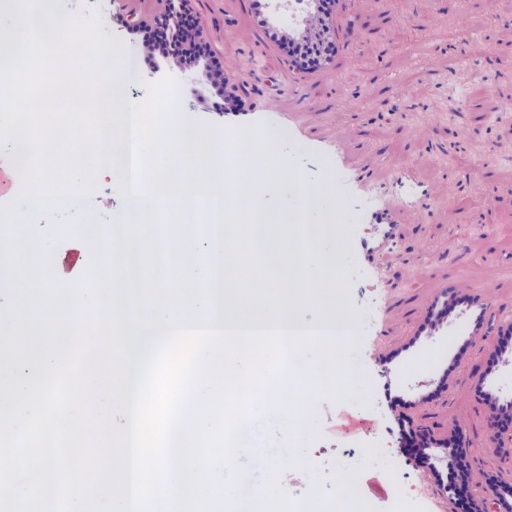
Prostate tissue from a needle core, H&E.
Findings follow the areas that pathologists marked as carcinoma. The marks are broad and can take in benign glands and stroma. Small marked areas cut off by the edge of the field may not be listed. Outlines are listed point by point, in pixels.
Benign prostatic tissue; no carcinoma.